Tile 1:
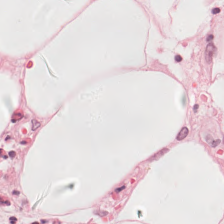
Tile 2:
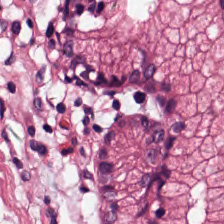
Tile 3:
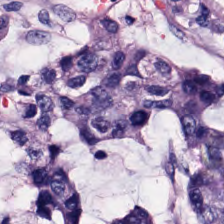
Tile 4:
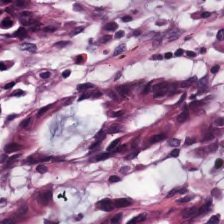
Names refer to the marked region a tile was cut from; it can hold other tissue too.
H&E tiles of stomach tissue.
Tile 1: adipose tissue.
Tile 2: normal mucosa.
Tile 3: tumor epithelium.
Tile 4: tumor epithelium.